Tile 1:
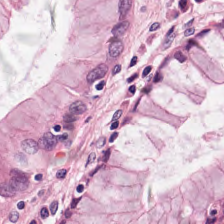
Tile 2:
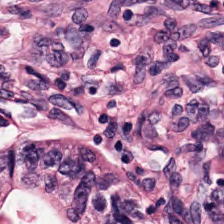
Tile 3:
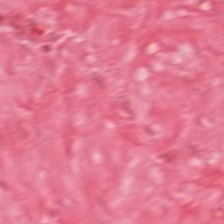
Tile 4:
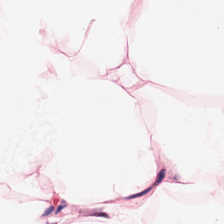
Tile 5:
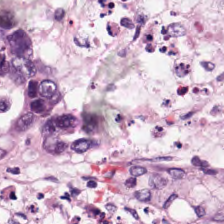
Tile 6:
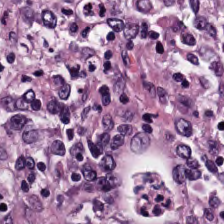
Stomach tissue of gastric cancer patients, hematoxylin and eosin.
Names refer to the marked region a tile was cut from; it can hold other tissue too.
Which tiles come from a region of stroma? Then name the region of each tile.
None of them.
Tile 1: normal mucosa.
Tile 2: tumor epithelium.
Tile 3: muscle.
Tile 4: adipose tissue.
Tile 5: tumor epithelium.
Tile 6: tumor epithelium.